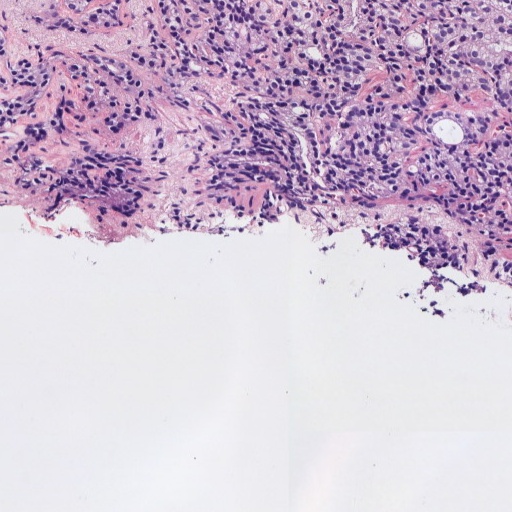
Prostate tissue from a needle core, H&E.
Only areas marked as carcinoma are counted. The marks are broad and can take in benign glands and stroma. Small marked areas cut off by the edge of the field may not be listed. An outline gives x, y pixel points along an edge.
Diagnosis: prostatic adenocarcinoma
Gleason pattern 4: nearly all of the tissue
Cribriform pattern: absent.
Pattern 4:
(0, 0) (0, 186) (208, 230) (353, 201) (511, 260) (511, 0)